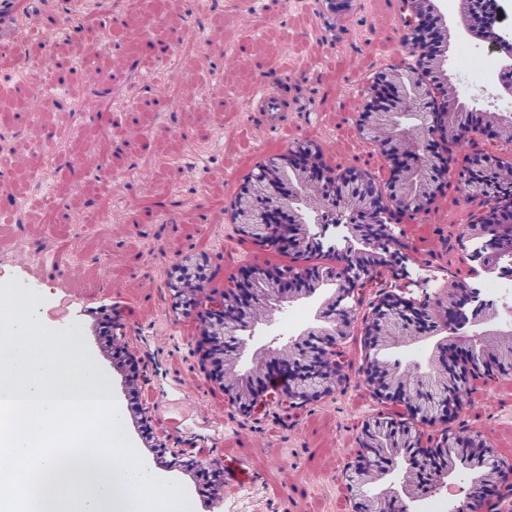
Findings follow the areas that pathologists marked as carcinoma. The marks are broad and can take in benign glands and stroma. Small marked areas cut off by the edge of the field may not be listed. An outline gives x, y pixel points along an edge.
Prostate needle biopsy, H&E, 10×.
No carcinoma. Benign prostate.